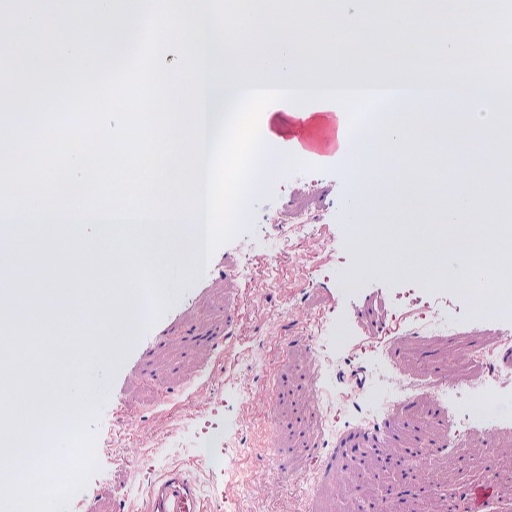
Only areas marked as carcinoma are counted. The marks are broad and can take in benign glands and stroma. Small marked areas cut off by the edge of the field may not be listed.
Prostate biopsy, hematoxylin and eosin, 10×.
No carcinoma. Benign prostate.